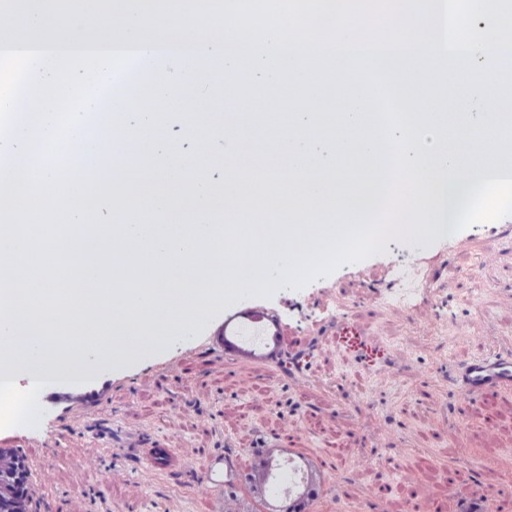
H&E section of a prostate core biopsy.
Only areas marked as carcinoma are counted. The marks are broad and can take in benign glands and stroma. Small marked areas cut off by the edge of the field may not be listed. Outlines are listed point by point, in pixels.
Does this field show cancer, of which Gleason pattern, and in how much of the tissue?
Yes: adenocarcinoma of the prostate, Gleason pattern 3.
Pattern 3 in about 10% of the tissue.
Pattern 3:
230,312 221,320 216,330 219,349 223,354 239,362 255,365 256,373 259,375 259,387 263,396 270,399 272,368 278,356 279,338 281,338 278,312 272,307 244,307
272,433 256,474 256,511 306,511 329,485 327,468 312,450 296,441 277,440